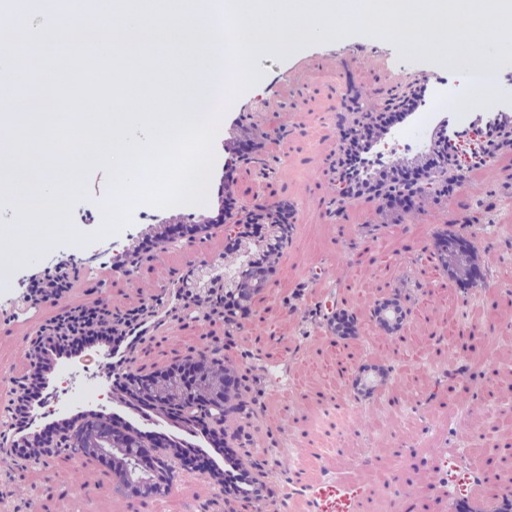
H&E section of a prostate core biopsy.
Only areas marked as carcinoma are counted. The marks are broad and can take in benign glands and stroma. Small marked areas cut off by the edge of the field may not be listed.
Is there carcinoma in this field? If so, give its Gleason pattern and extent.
Yes: adenocarcinoma, Gleason pattern 3.
Pattern 3 in about 10% of the tissue.